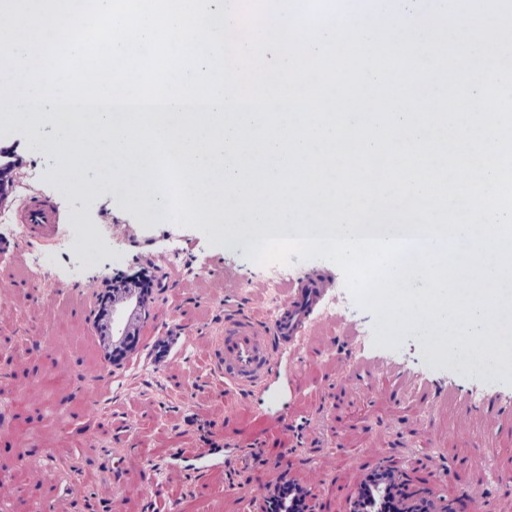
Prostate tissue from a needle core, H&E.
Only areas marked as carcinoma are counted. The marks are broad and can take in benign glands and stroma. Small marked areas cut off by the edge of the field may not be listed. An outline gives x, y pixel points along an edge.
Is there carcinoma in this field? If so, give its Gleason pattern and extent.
No carcinoma. Benign prostate.